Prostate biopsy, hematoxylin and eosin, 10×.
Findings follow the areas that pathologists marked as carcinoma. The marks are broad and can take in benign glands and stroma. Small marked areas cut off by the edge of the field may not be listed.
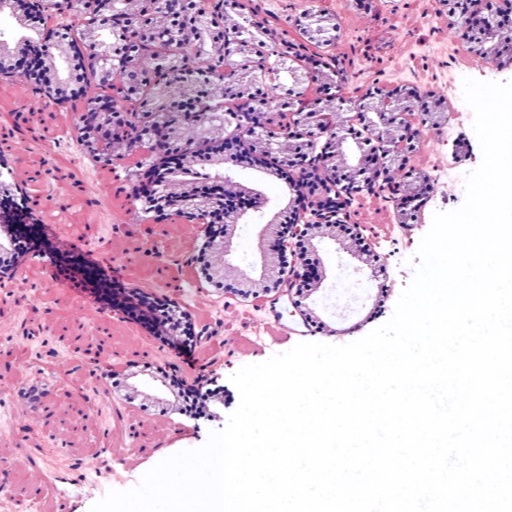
Adenocarcinoma, Gleason pattern 4 in about 35% of the tissue.